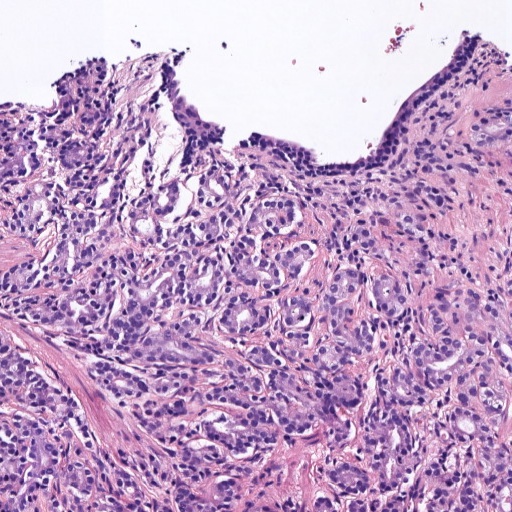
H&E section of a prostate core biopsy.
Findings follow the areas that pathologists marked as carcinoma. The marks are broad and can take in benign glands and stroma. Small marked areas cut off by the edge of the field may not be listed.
Diagnosis: adenocarcinoma
Gleason pattern 4: about 60% of the tissue
No cribriform glands.